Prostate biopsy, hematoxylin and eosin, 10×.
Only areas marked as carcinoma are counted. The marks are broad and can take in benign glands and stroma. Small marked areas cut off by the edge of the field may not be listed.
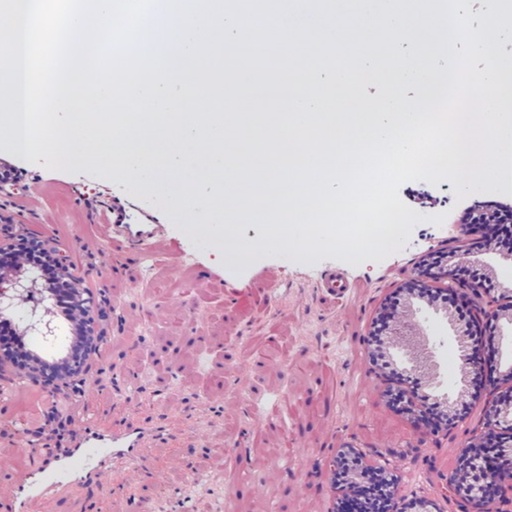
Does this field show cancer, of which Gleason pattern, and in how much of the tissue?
No carcinoma. Benign prostate.